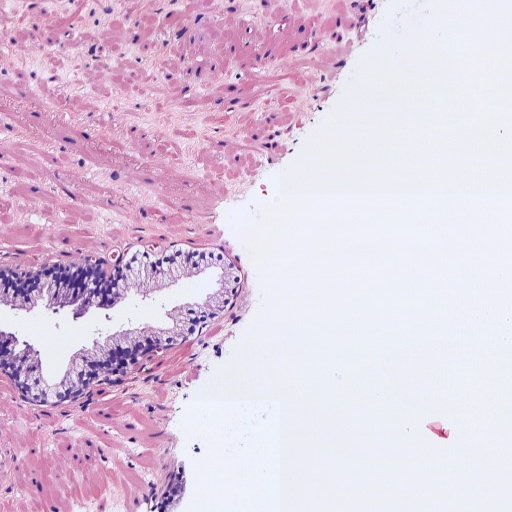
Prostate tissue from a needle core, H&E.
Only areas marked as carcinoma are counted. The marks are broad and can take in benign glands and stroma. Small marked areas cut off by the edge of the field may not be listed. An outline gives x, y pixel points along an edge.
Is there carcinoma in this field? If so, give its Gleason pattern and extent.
No carcinoma. Benign prostate.